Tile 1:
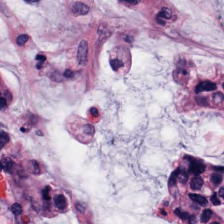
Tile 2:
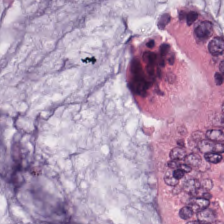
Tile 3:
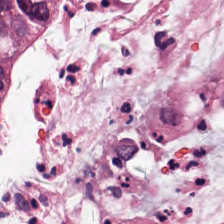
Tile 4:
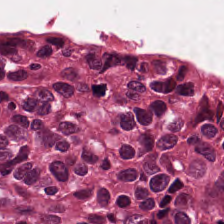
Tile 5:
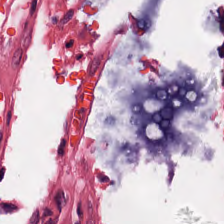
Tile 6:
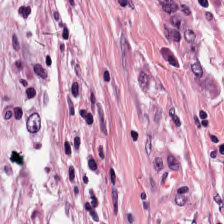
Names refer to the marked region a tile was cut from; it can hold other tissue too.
H&E tiles of stomach tissue.
Tile 1: mucin.
Tile 2: mucin.
Tile 3: debris.
Tile 4: tumor epithelium.
Tile 5: mucin.
Tile 6: stroma.